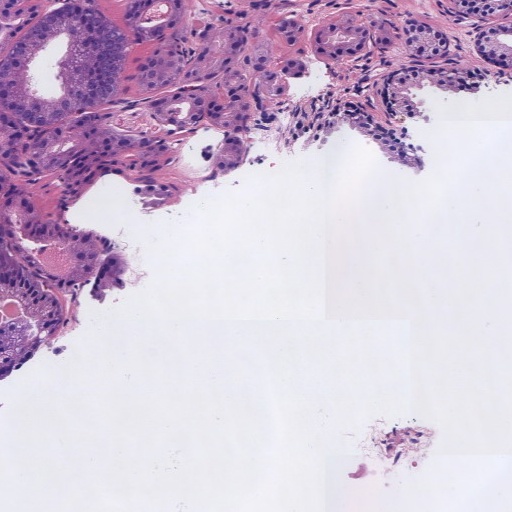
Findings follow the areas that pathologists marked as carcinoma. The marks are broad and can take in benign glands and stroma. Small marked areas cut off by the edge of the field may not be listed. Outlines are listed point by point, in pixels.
Prostate needle biopsy, H&E, 10×.
Diagnosis: prostatic adenocarcinoma
Gleason pattern 3: about 80% of the tissue
Pattern 3:
0,370 46,343 50,310 100,279 100,259 72,221 84,179 113,169 137,192 197,186 221,175 227,154 304,121 375,121 429,92 449,95 511,70 511,22 292,22 304,15 251,15 231,0 0,0